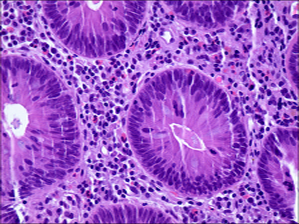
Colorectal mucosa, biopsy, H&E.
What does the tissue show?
Low-grade dysplasia (intraepithelial neoplasia).